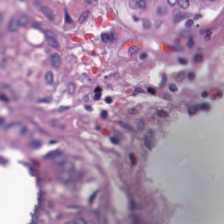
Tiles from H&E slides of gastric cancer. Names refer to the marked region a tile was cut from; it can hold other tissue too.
Tissue type: stroma.
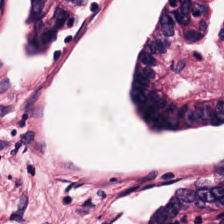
Tissue type: tumor epithelium.
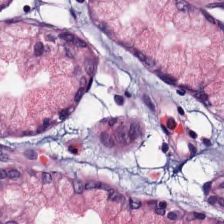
Tissue type: normal gastric mucosa.
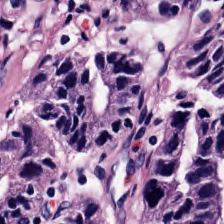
Tissue type: tumor epithelium.